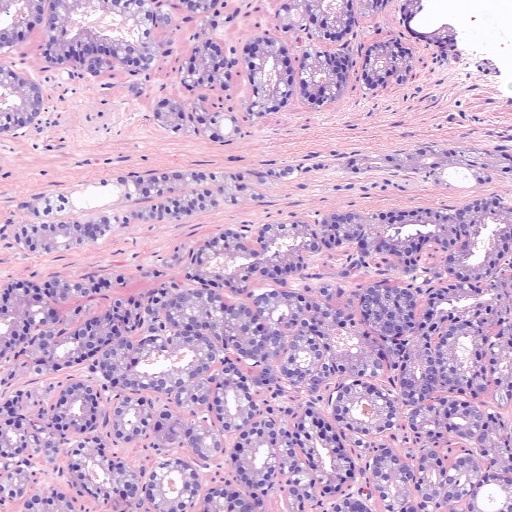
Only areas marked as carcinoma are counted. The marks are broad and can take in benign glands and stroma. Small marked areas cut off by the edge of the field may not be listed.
Prostate needle biopsy, H&E, 10×.
Adenocarcinoma, Gleason pattern 3 in about 80% of the tissue.